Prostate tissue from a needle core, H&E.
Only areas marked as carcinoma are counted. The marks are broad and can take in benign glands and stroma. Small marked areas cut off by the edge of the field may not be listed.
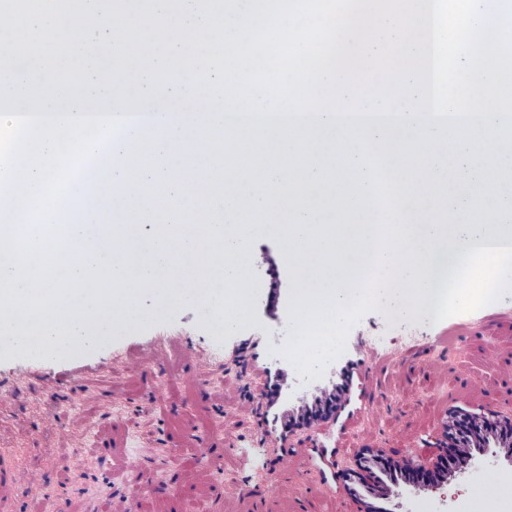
No carcinoma. Benign prostate.